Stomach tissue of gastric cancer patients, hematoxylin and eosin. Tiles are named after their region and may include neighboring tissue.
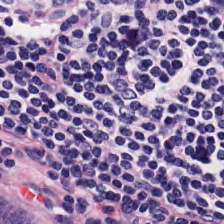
Tissue class: lymphocyte aggregate.
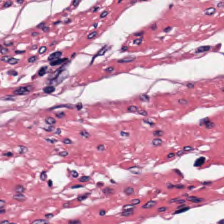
Tissue class: muscle.
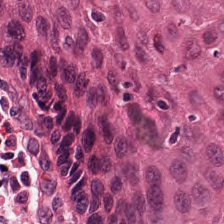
Tissue class: tumor epithelium.
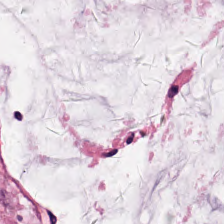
Tissue class: mucus.
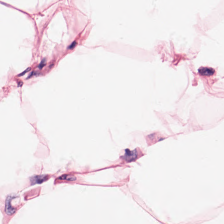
Tissue class: adipose tissue.
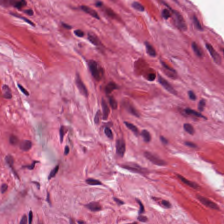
Tissue class: stroma.
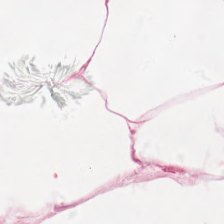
Tissue class: adipose tissue.
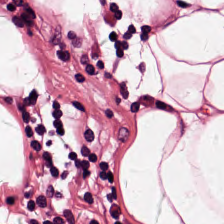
Tissue class: adipose tissue.